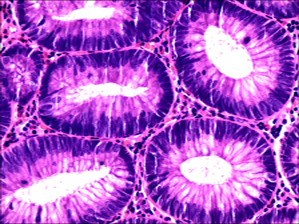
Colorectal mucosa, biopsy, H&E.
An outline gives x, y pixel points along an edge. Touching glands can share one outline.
This is low-grade intraepithelial neoplasia.
Epithelium:
19,43 0,54 0,138 9,123 10,101 23,105 31,98 43,60 41,52
130,156 118,144 60,134 24,140 0,156 0,223 105,223 131,194
14,0 26,33 55,51 120,48 153,38 180,6 178,0
170,80 157,56 144,50 61,57 42,77 38,114 54,130 138,134 167,112
152,139 147,186 175,219 242,223 271,195 270,148 246,126 221,118 181,120
194,0 176,21 179,79 221,110 257,119 276,111 293,80 284,30 228,0
238,0 256,10 270,13 276,18 298,15 298,0
255,221 255,223 298,223 298,211 288,208 279,210 274,208
295,124 289,132 285,133 285,137 281,139 281,156 283,167 288,175 288,181 293,190 298,194 298,124